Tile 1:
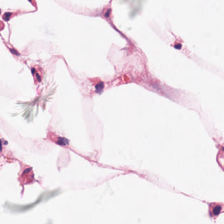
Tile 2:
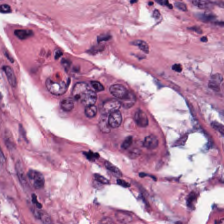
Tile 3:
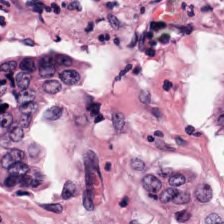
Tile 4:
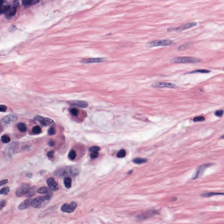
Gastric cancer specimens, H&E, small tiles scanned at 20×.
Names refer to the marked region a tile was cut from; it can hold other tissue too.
Tile 1: adipose tissue.
Tile 2: tumor epithelium.
Tile 3: tumor epithelium.
Tile 4: smooth muscle.